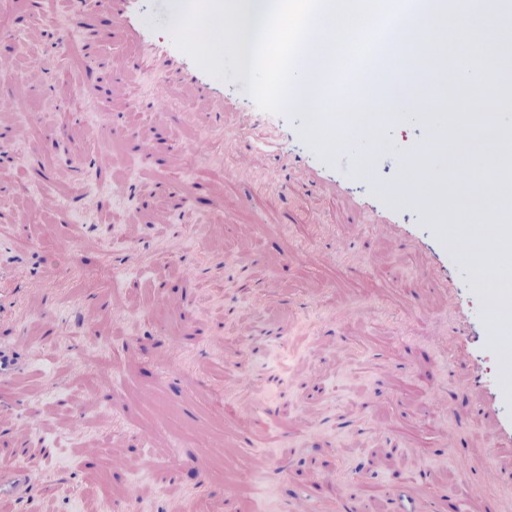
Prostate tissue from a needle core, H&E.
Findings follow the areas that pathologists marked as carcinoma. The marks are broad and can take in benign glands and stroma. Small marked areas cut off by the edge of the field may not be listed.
Benign prostatic tissue; no carcinoma.